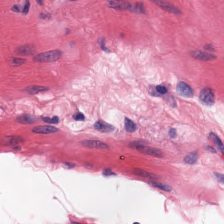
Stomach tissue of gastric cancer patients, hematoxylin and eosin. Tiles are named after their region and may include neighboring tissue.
Region of muscle.
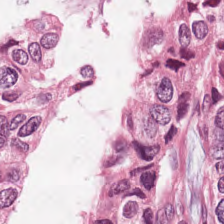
Region of tumor epithelium.
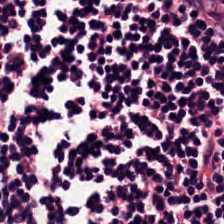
Region of lymphocyte aggregate.
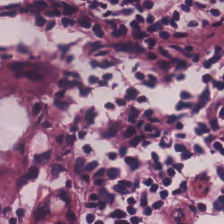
Region of lymphocyte aggregate.
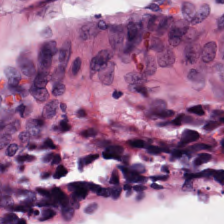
Region of tumor epithelium.
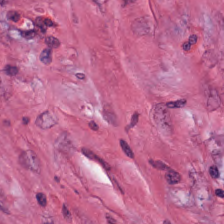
Region of stroma.